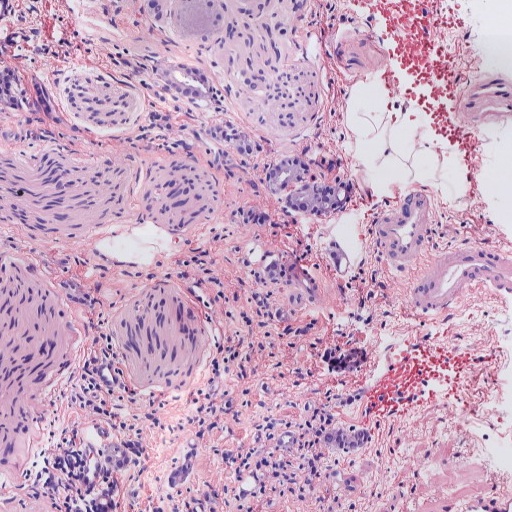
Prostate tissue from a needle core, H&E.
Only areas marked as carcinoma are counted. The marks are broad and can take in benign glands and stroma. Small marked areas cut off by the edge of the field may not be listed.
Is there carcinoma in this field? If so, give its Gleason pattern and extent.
Yes: adenocarcinoma of the prostate, Gleason pattern 3.
Pattern 3 in about 20% of the tissue.